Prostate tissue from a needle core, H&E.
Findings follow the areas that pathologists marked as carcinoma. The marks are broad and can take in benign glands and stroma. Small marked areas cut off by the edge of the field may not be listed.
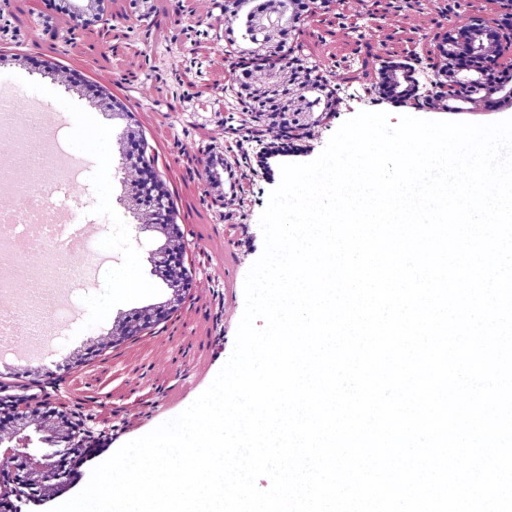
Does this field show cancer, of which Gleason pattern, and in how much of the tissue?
Yes: adenocarcinoma of the prostate, Gleason pattern 4.
Pattern 4 in about 15% of the tissue.